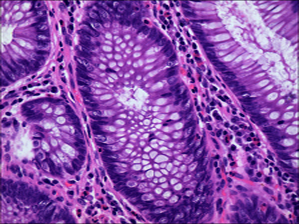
Colorectal biopsy, H&E, 400×.
Impression: low-grade dysplasia (intraepithelial neoplasia).